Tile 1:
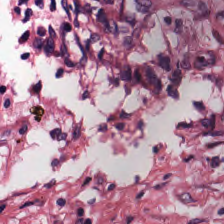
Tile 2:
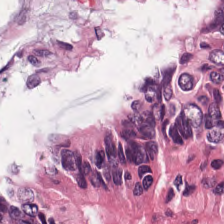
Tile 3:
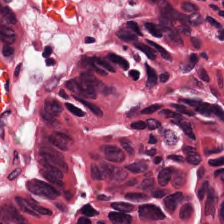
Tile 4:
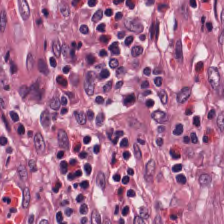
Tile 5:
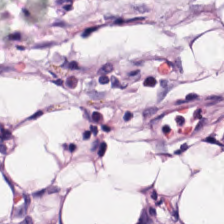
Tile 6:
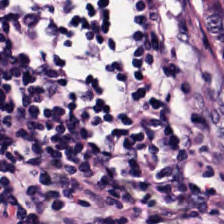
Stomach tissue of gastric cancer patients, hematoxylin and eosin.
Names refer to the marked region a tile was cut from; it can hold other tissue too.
Tile 1: stroma.
Tile 2: tumor epithelium.
Tile 3: tumor epithelium.
Tile 4: stroma.
Tile 5: adipose tissue.
Tile 6: lymphocyte aggregate.